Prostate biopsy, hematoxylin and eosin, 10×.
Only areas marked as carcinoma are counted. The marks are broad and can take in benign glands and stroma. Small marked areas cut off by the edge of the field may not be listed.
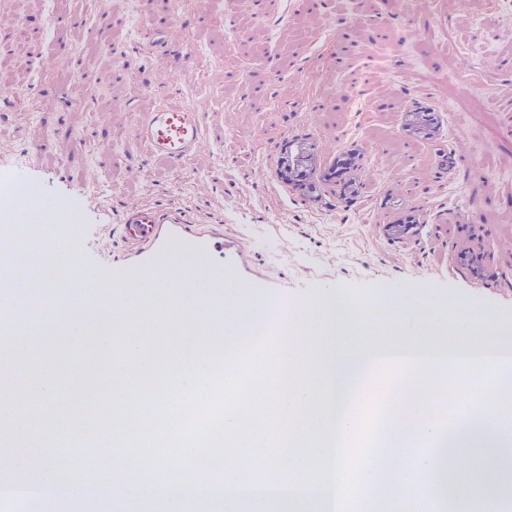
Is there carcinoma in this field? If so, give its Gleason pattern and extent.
Yes: adenocarcinoma, Gleason pattern 4.
Pattern 4 in about 15% of the tissue.